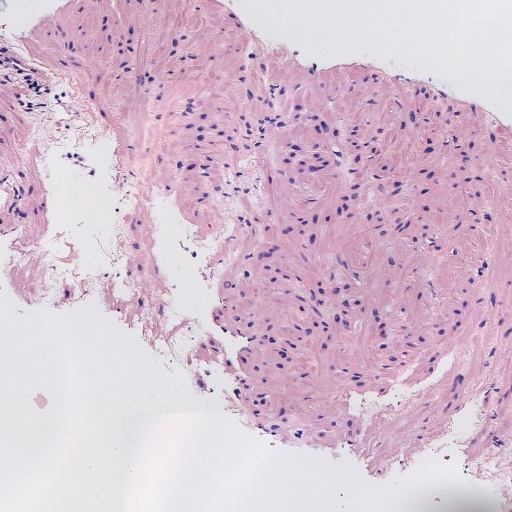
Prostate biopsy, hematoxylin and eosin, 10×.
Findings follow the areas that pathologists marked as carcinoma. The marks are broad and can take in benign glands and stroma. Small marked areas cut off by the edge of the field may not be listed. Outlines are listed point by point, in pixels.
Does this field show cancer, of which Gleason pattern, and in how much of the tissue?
No carcinoma. Benign prostate.